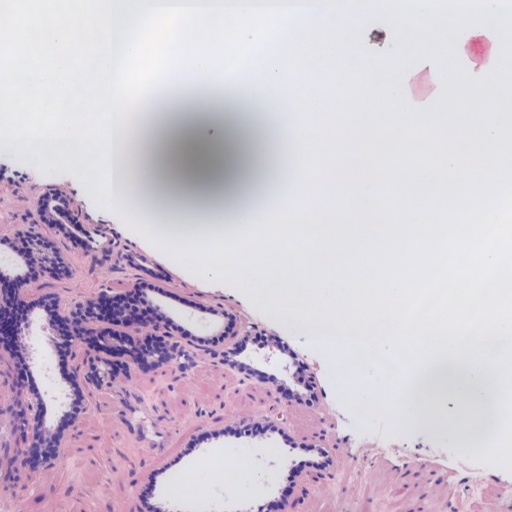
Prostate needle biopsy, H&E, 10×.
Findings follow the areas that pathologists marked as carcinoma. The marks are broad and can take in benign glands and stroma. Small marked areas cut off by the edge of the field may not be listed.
No carcinoma. Benign prostate.